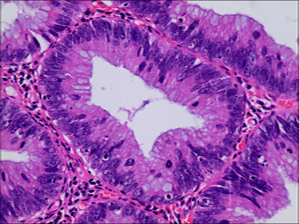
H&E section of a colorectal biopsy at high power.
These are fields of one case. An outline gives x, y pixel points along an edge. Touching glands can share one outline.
Glands in the picture above:
(0, 61) (20, 60) (38, 51) (39, 44) (31, 32) (46, 39) (54, 37) (69, 23) (80, 0) (2, 0)
(0, 100) (0, 213) (18, 217) (27, 207) (47, 204) (60, 178) (60, 161) (46, 132) (16, 104)
(85, 23) (43, 67) (52, 119) (123, 193) (149, 204) (177, 199) (230, 153) (244, 112) (240, 95) (212, 65) (143, 30)
(117, 0) (152, 14) (177, 42) (243, 70) (277, 95) (298, 88) (296, 0)
(298, 111) (266, 119) (242, 161) (199, 198) (193, 223) (298, 223)
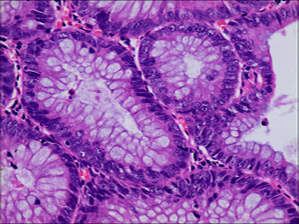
Glands in the picture above:
(0, 0) (1, 37) (19, 39) (38, 35) (54, 20) (47, 0)
(0, 48) (0, 104) (2, 104) (16, 85) (16, 80) (3, 50)
(0, 116) (0, 223) (68, 223) (80, 190) (71, 158) (33, 127)
(24, 50) (21, 103) (82, 159) (119, 177) (168, 179) (184, 167) (183, 134) (122, 45) (67, 30)
(73, 0) (77, 13) (91, 16) (101, 29) (132, 34) (181, 17) (228, 18) (267, 3) (267, 0)
(298, 211) (266, 182) (212, 170) (149, 190) (93, 178) (75, 223) (298, 223)
(204, 24) (168, 26) (140, 44) (139, 60) (150, 86) (174, 112) (206, 110) (232, 93) (237, 60) (230, 43)
(230, 23) (241, 58) (260, 68) (266, 83) (199, 126) (195, 140) (224, 162) (270, 170) (298, 195) (298, 5)
Impression: low-grade dysplasia (intraepithelial neoplasia).